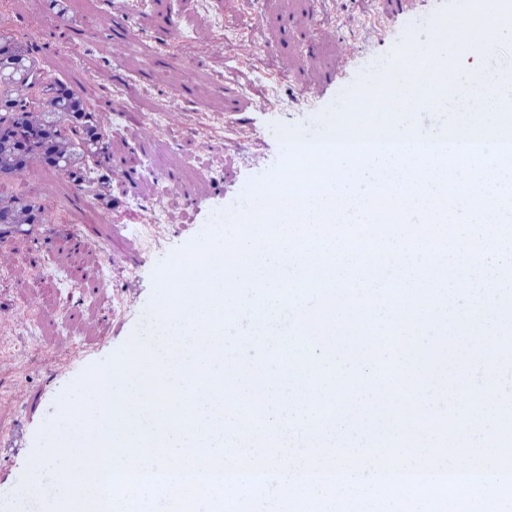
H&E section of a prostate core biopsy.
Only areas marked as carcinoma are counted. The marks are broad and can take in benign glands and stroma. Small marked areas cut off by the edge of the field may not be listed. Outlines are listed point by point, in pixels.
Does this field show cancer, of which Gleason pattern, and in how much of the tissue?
Yes: adenocarcinoma of the prostate, Gleason pattern 4.
Pattern 4 in about 45% of the tissue.
Pattern 4:
0,37 1,488 51,387 124,331 141,240 121,115 48,49